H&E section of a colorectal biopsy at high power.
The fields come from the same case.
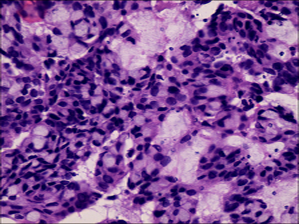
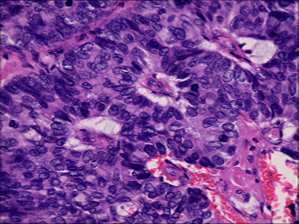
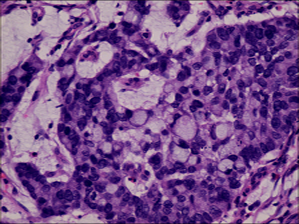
This is colorectal adenocarcinoma.